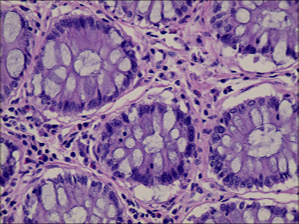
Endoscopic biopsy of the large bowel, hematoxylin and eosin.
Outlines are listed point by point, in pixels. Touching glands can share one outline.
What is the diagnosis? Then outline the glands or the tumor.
Normal colorectal mucosa.
Crypts:
0,10 1,101 16,85 28,63 26,57 29,55 27,41 30,28 19,15
0,138 0,184 13,173 17,152 11,143
23,207 26,214 25,223 122,221 121,210 117,207 114,194 105,185 93,182 85,176 69,176 48,181 27,195
128,35 95,17 56,23 60,36 43,48 34,93 43,103 56,101 63,111 88,110 120,97 135,76
175,103 132,108 108,125 98,153 116,176 132,176 147,186 178,178 195,150 189,117
103,0 122,9 129,16 147,15 154,22 159,20 161,13 169,17 179,15 190,5 190,0
201,217 201,223 298,223 298,213 255,203 242,209 234,203 224,204 215,213
298,102 257,97 223,115 212,135 211,165 221,171 224,181 270,187 298,176
217,0 214,29 222,41 237,43 241,53 266,52 277,44 287,55 298,58 298,0